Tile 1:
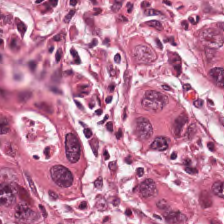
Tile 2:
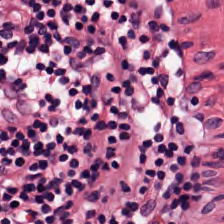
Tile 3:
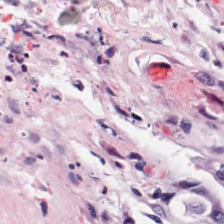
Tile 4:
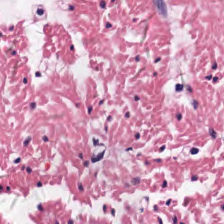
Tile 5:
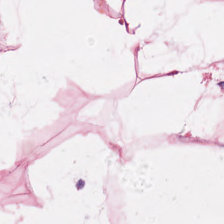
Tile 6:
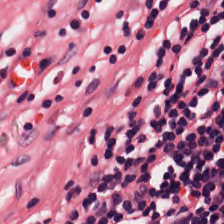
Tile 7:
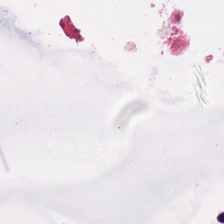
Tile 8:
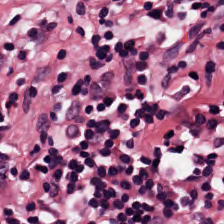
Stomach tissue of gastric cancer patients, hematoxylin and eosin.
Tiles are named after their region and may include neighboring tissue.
Tile 1: tumor epithelium.
Tile 2: lymphocyte aggregate.
Tile 3: stroma.
Tile 4: debris.
Tile 5: adipose tissue.
Tile 6: lymphocyte aggregate.
Tile 7: mucin.
Tile 8: lymphocyte aggregate.